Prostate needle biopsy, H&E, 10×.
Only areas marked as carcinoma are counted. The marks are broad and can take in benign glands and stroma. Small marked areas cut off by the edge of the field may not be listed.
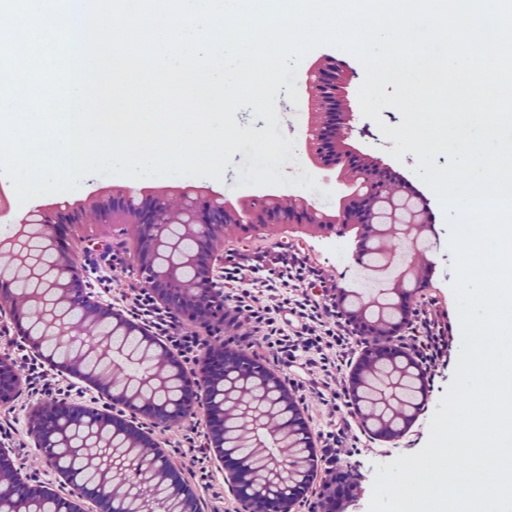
No carcinoma. Benign prostate.